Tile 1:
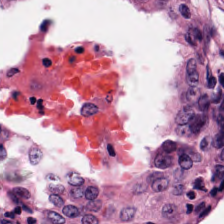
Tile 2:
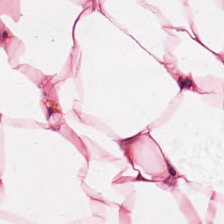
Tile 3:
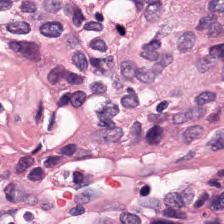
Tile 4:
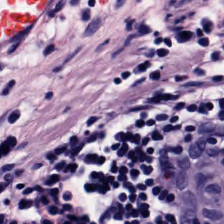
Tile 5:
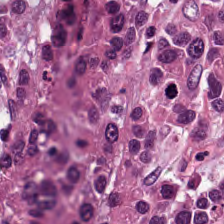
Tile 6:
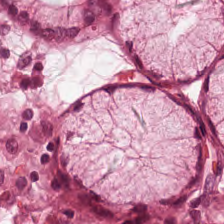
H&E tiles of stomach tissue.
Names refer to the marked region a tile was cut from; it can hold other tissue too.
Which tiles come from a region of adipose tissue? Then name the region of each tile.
Tile 2.
Tile 1: tumor epithelium.
Tile 2: adipose tissue.
Tile 3: tumor epithelium.
Tile 4: lymphocyte aggregate.
Tile 5: tumor epithelium.
Tile 6: normal mucosa.